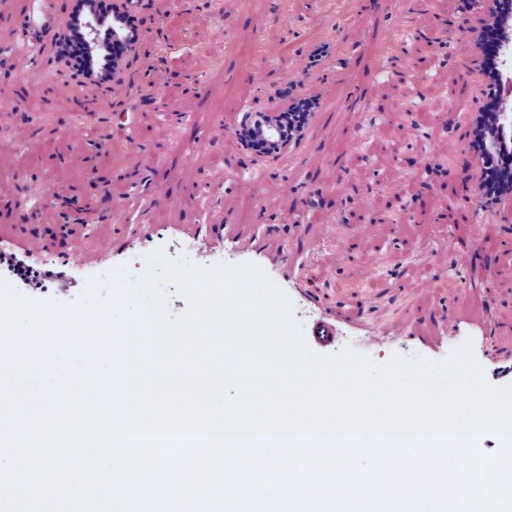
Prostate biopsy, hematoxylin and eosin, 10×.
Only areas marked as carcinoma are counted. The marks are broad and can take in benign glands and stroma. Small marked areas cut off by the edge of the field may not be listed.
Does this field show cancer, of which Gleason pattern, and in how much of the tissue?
No carcinoma. Benign prostate.